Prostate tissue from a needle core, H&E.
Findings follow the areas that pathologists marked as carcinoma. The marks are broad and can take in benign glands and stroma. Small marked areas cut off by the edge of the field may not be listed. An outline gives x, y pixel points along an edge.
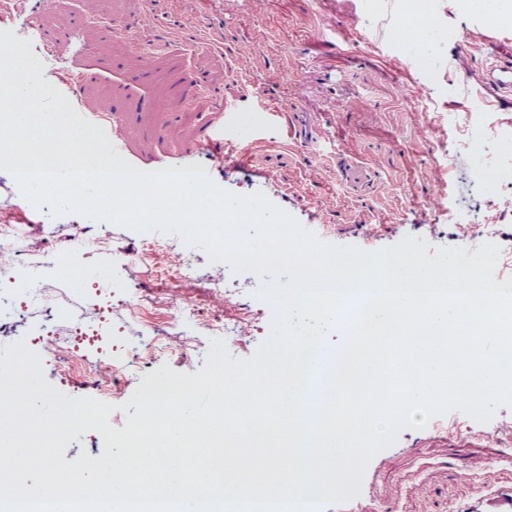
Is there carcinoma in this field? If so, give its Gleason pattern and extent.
No carcinoma. Benign prostate.